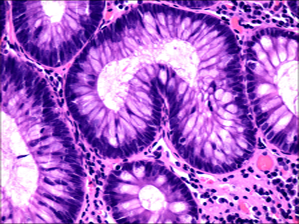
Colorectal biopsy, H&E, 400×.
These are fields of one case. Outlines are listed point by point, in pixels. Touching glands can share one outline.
Glands in the picture above:
(0, 54) (0, 223) (74, 223) (83, 201) (81, 158) (50, 109) (45, 81) (18, 57)
(15, 34) (41, 63) (64, 64) (95, 29) (104, 0) (12, 0)
(92, 37) (67, 72) (65, 96) (101, 154) (126, 158) (147, 146) (165, 98) (172, 144) (189, 164) (224, 173) (252, 156) (239, 47) (219, 19) (143, 3)
(109, 173) (104, 200) (117, 223) (195, 223) (196, 204) (189, 189) (163, 166) (142, 160) (121, 163)
(267, 27) (244, 43) (246, 88) (268, 140) (298, 152) (298, 36)
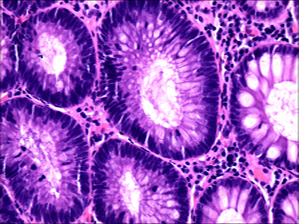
Glands in the picture above:
(81, 21) (60, 6) (21, 24) (0, 13) (0, 90) (21, 79) (28, 92) (48, 103) (80, 103) (90, 92) (95, 72) (91, 37)
(0, 103) (0, 173) (37, 221) (69, 223) (87, 205) (87, 146) (80, 126) (29, 98)
(3, 0) (6, 8) (19, 14) (24, 14) (28, 10) (38, 7) (44, 8) (53, 2) (53, 0)
(99, 148) (92, 195) (102, 223) (186, 223) (187, 183) (171, 164) (129, 142) (109, 140)
(120, 0) (98, 35) (98, 95) (109, 117) (170, 159) (206, 153) (215, 137) (219, 89) (207, 40) (177, 5)
(264, 200) (257, 189) (238, 176) (219, 179) (204, 190) (194, 210) (194, 223) (267, 223)
(258, 48) (231, 74) (230, 119) (246, 150) (298, 171) (298, 47)
(236, 0) (237, 3) (241, 5) (244, 9) (250, 13) (256, 14) (262, 18) (275, 17) (286, 6) (288, 0)
(298, 182) (287, 182) (279, 190) (272, 210) (273, 223) (298, 223)
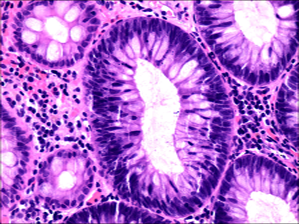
Glands in the picture above:
(0, 104) (0, 206) (13, 201) (15, 192) (20, 188) (20, 177) (25, 172) (27, 161) (25, 144) (31, 139) (31, 136) (26, 138) (22, 135) (23, 131) (15, 125) (14, 118)
(26, 6) (13, 24) (21, 51) (50, 66) (68, 65) (82, 56) (99, 23) (87, 0) (40, 0)
(61, 150) (55, 157) (49, 157) (39, 164) (40, 190) (52, 207) (79, 207) (91, 185) (90, 168) (85, 166) (77, 150) (72, 153)
(66, 223) (170, 223) (168, 220) (160, 221) (155, 219) (146, 213) (141, 213) (136, 208) (127, 207) (123, 203) (116, 203) (106, 201) (98, 206) (93, 205) (86, 207) (70, 216)
(119, 20) (90, 52) (83, 79) (100, 164) (121, 198) (183, 215) (223, 170) (230, 102) (191, 35) (158, 18)
(194, 0) (204, 40) (246, 82) (275, 79) (298, 46) (298, 0)
(235, 159) (214, 206) (215, 223) (298, 223) (298, 179) (263, 156) (250, 154)
(298, 63) (291, 69) (288, 84) (281, 86) (275, 104) (276, 117) (290, 144) (298, 148)
Impression: low-grade dysplasia (intraepithelial neoplasia).